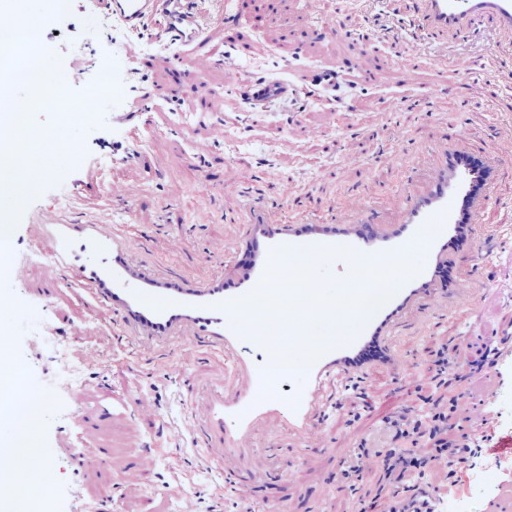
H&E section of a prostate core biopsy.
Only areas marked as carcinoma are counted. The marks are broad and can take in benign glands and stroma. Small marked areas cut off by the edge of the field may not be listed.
No carcinoma. Benign prostate.